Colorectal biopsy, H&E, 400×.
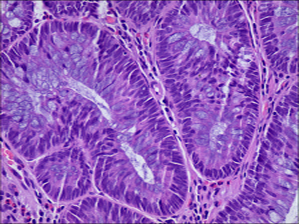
This is low-grade intraepithelial neoplasia.